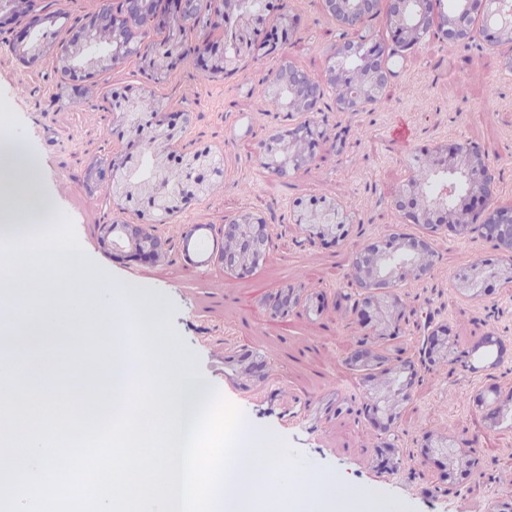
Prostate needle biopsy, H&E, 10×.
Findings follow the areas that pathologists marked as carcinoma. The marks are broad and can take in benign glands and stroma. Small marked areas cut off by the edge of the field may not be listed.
Adenocarcinoma, Gleason pattern 3 in nearly all of the tissue.